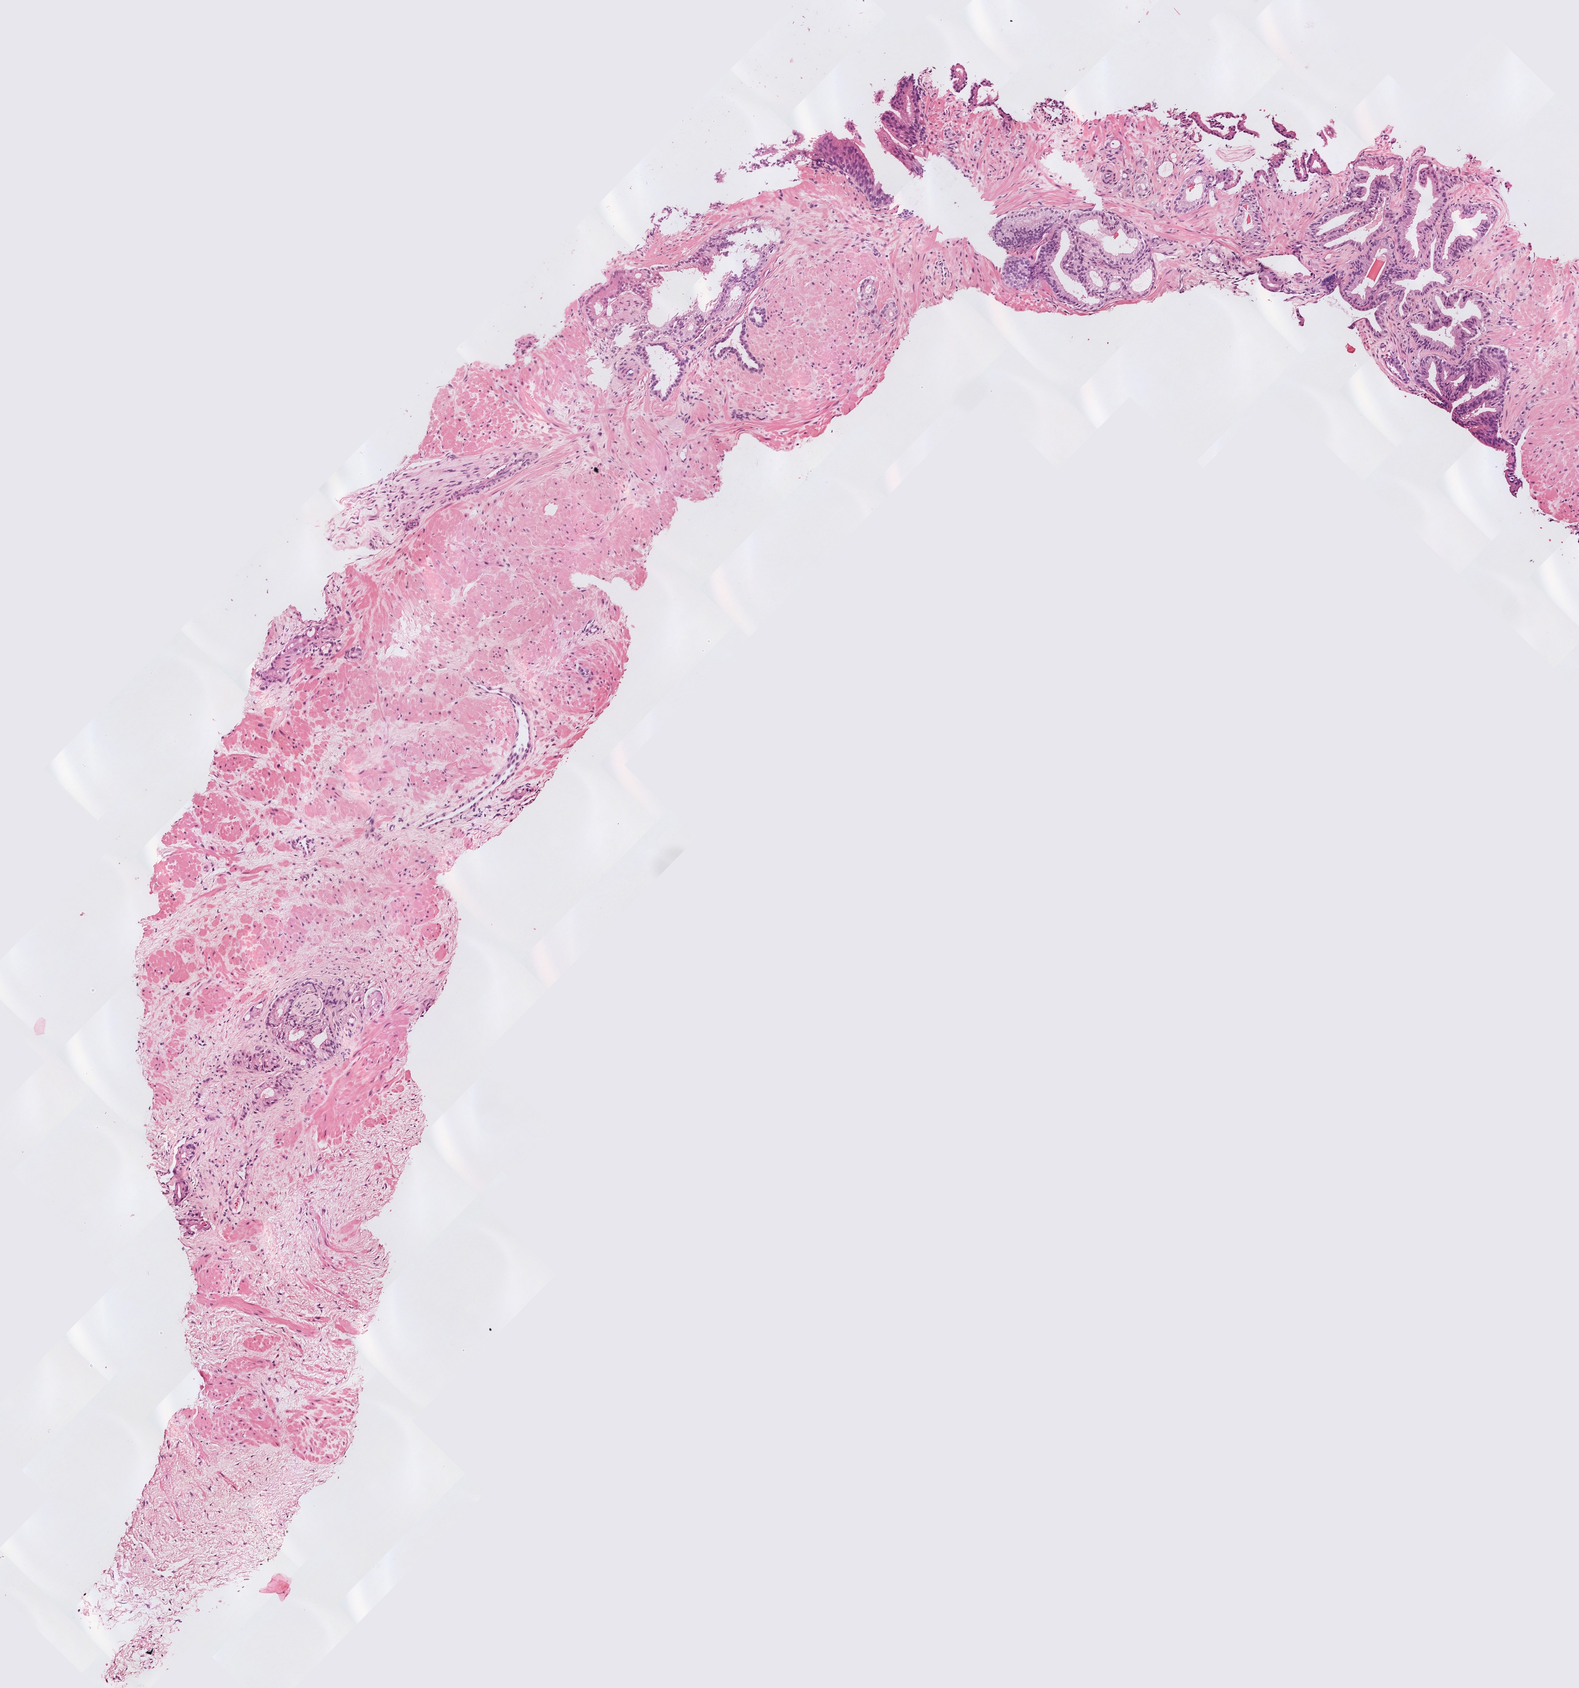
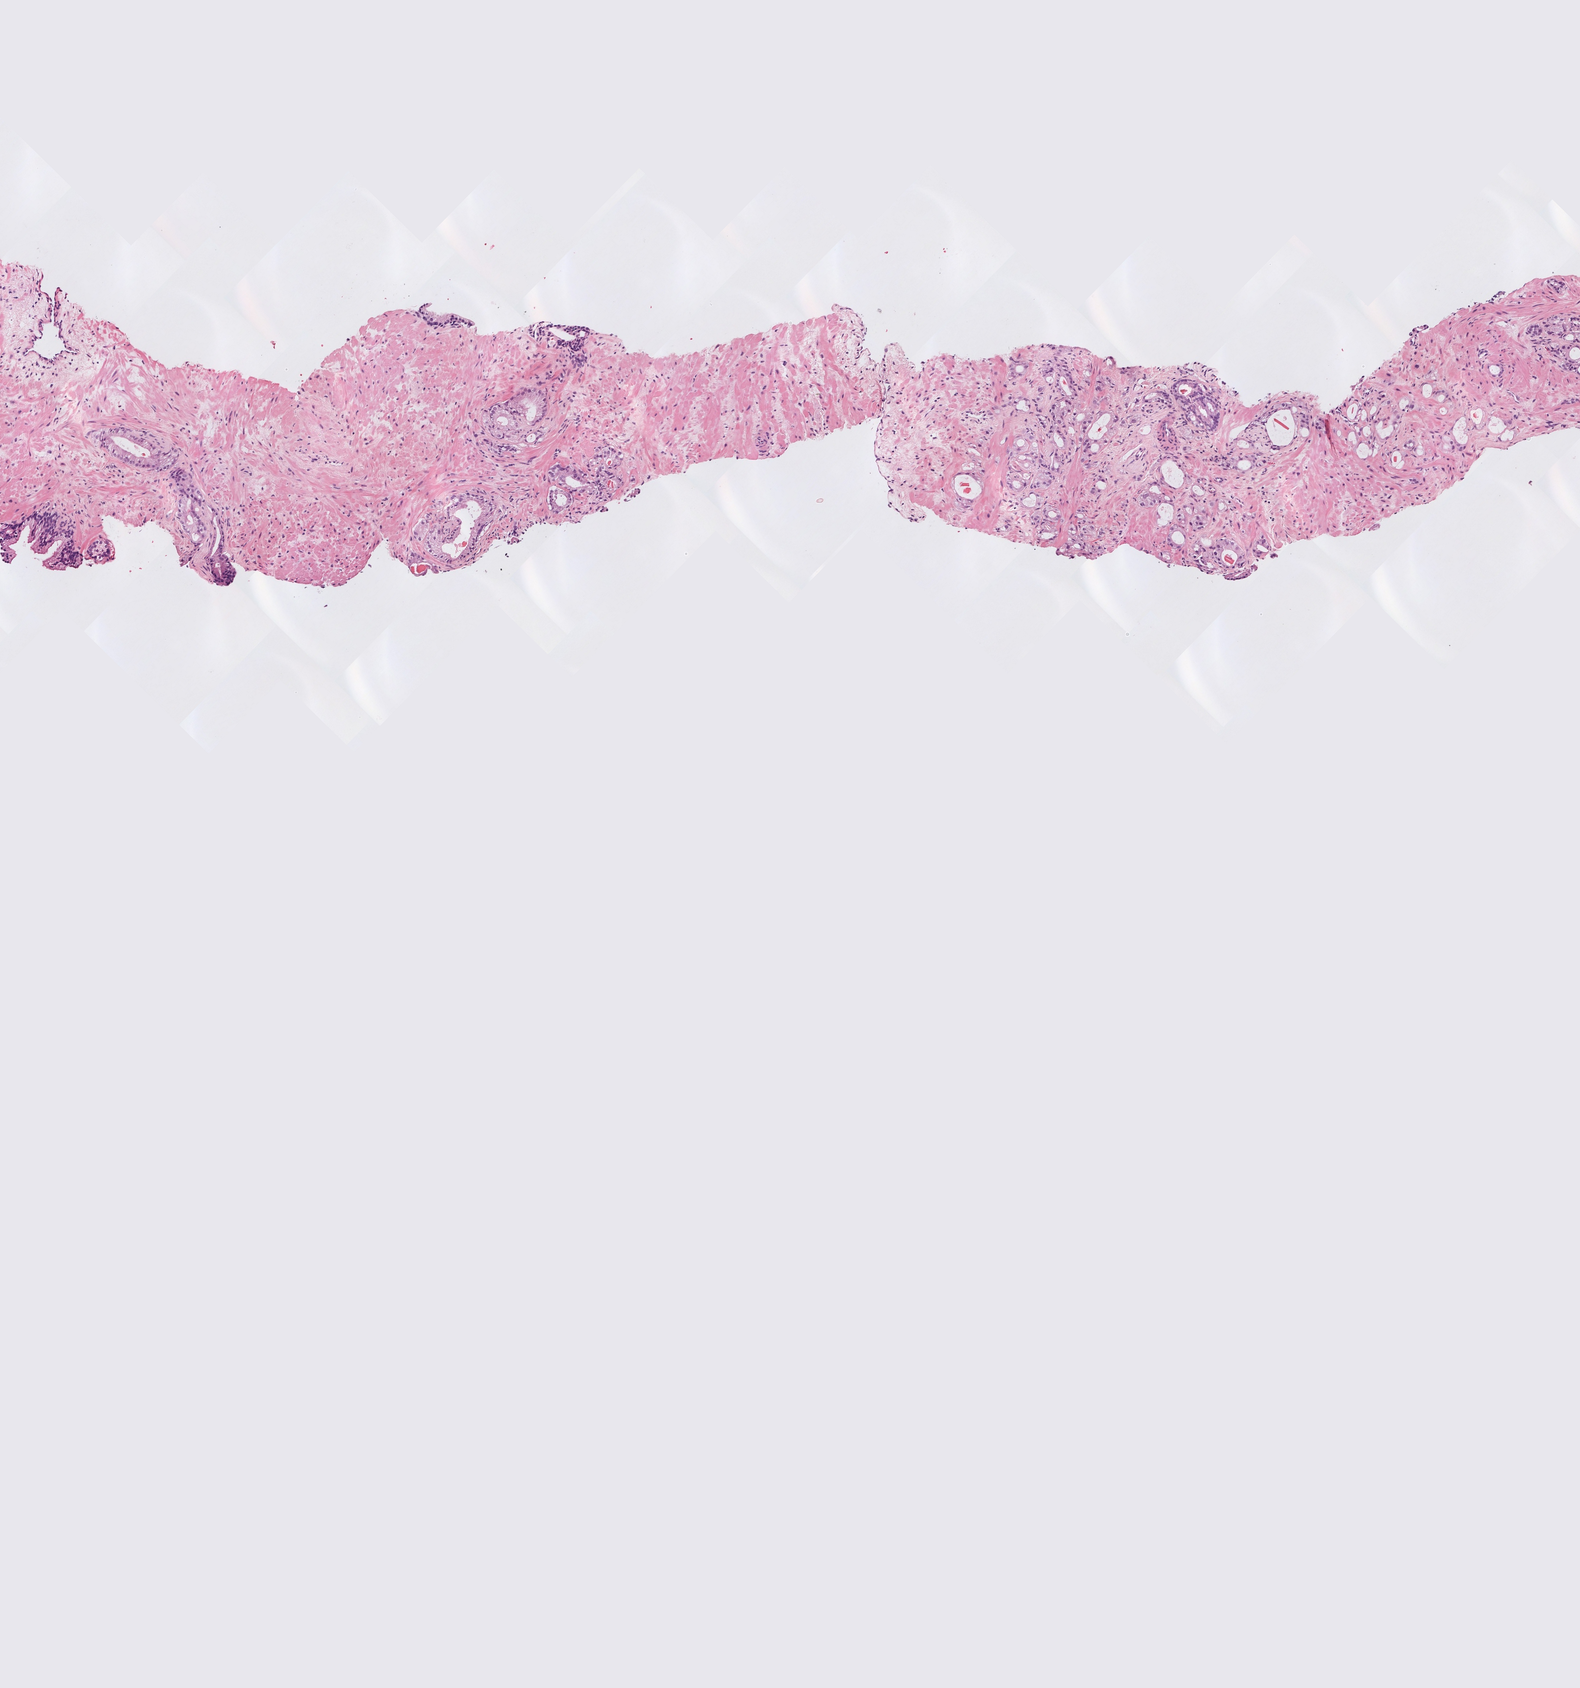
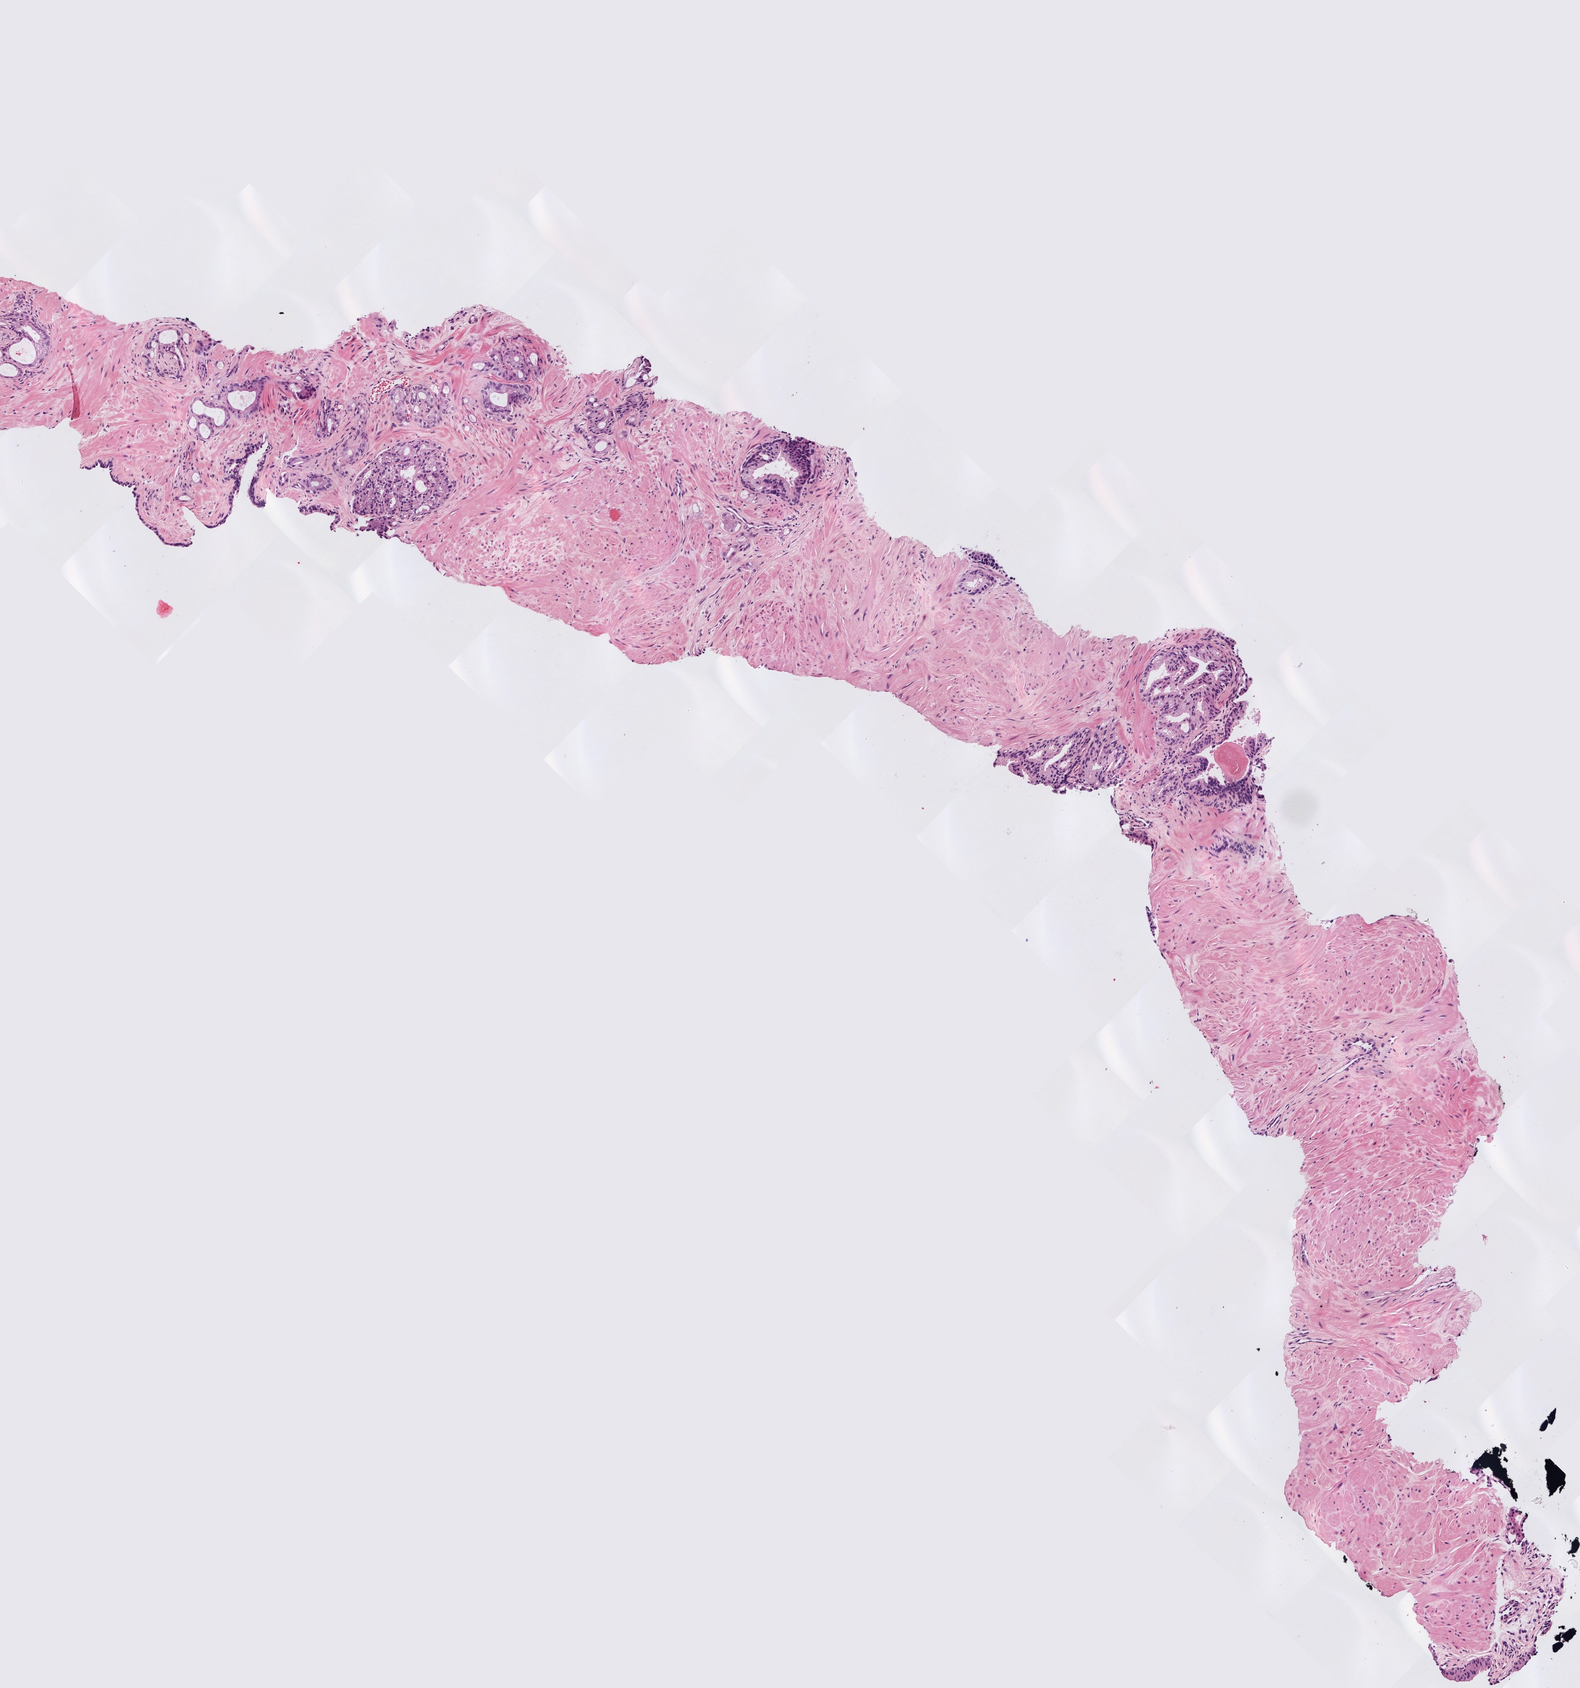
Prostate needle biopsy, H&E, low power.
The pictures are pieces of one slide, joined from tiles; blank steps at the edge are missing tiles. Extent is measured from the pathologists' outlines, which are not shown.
Prostatic adenocarcinoma, Gleason score 4+3=7, grade group 3.
Carcinoma involves about 15% of the tissue.
Pattern 4 makes up about 75% of the tumor.
Cribriform pattern 4 is present.